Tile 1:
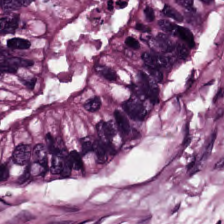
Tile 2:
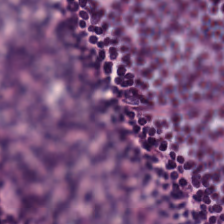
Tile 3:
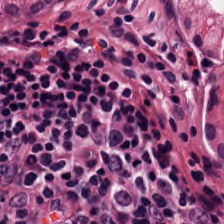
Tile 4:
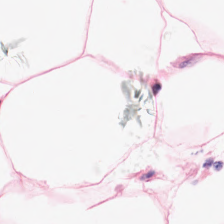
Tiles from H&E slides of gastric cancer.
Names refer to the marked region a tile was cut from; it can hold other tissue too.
Tile 1: tumor epithelium.
Tile 2: lymphocyte aggregate.
Tile 3: lymphocyte aggregate.
Tile 4: adipose tissue.